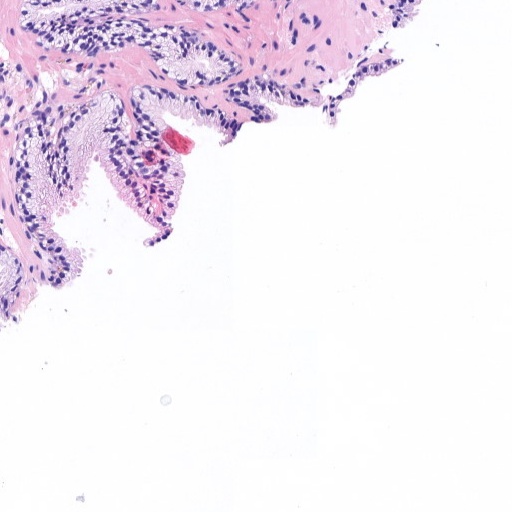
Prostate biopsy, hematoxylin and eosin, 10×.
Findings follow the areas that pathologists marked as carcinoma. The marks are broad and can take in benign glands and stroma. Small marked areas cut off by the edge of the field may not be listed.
Prostatic adenocarcinoma, Gleason pattern 3 in under 5% of the tissue.